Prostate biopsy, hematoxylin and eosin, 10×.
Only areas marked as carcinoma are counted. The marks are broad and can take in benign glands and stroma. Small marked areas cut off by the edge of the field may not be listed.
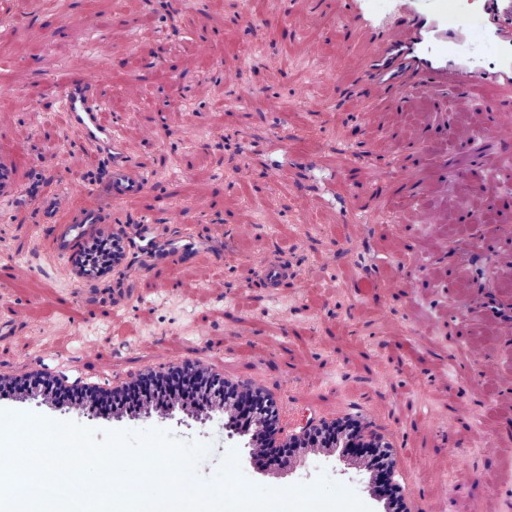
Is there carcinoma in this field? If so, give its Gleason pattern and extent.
No carcinoma. Benign prostate.